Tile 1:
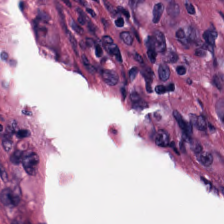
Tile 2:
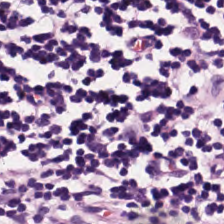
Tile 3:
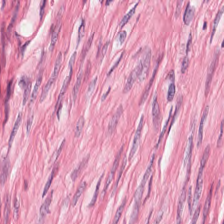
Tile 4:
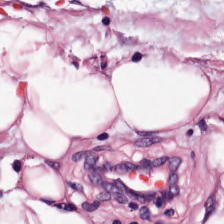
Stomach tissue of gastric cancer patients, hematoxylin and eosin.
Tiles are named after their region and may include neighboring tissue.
Tile 1: tumor epithelium.
Tile 2: lymphocyte aggregate.
Tile 3: smooth muscle.
Tile 4: adipose tissue.